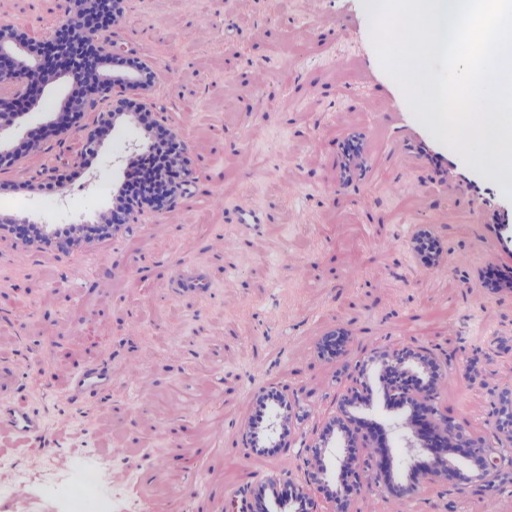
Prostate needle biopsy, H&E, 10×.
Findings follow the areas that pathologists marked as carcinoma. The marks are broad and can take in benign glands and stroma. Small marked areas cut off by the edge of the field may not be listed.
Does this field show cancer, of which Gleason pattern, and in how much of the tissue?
No carcinoma. Benign prostate.